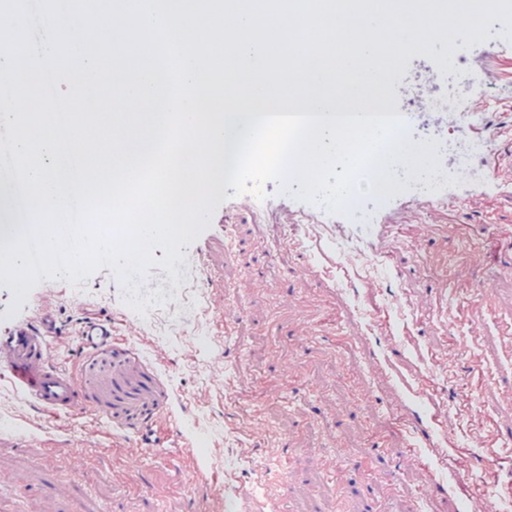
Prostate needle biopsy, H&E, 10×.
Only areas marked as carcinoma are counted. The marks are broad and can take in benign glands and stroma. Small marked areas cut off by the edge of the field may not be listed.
Benign prostatic tissue; no carcinoma.